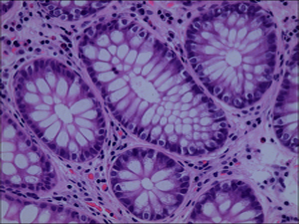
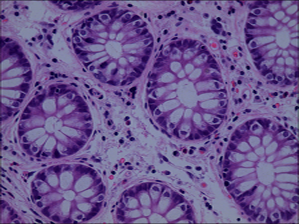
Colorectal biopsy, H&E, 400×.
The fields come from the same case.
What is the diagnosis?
Bland colorectal crypts without dysplasia.